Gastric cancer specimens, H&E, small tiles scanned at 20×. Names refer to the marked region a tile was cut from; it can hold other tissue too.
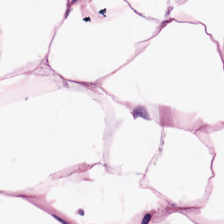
Region of adipose tissue.
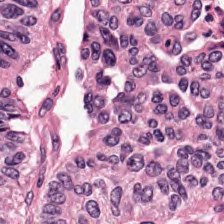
Region of tumor epithelium.